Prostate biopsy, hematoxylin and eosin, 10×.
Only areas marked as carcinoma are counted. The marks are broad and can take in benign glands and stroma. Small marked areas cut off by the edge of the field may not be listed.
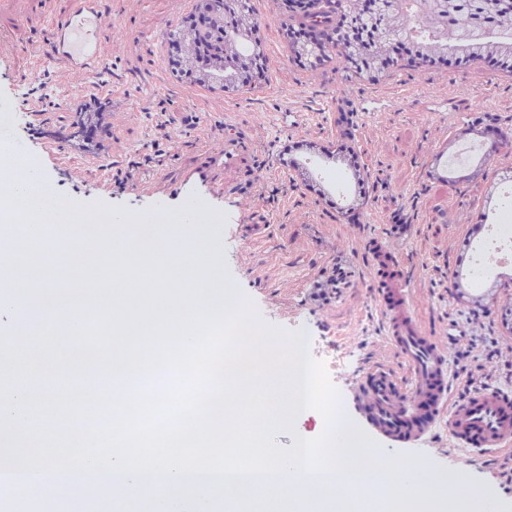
Adenocarcinoma, Gleason pattern 3 in about 20% and pattern 4 in about 5% of the tissue.